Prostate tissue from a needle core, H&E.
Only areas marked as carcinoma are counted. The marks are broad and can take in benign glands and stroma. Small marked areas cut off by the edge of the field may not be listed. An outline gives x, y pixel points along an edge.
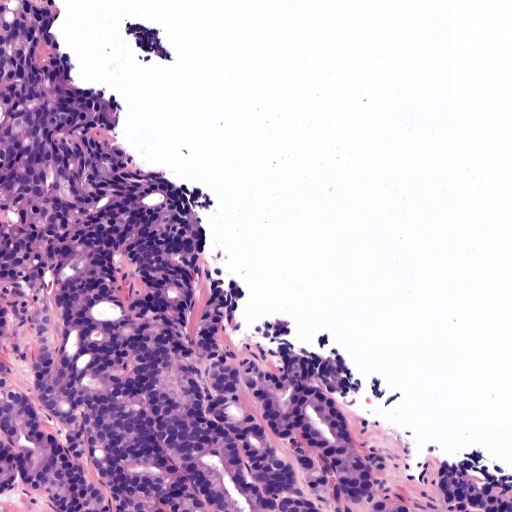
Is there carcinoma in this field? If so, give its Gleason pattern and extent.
Yes: adenocarcinoma of the prostate, Gleason pattern 4.
Pattern 4 in about 35% of the tissue.
Pattern 4:
32,305 40,403 79,427 113,499 41,429 34,399 9,387 0,402 0,511 212,511 201,491 215,511 324,511 295,495 272,503 246,476 233,434 209,416 177,315 150,295 136,297 129,311 114,255 85,252 56,280 59,348 47,309